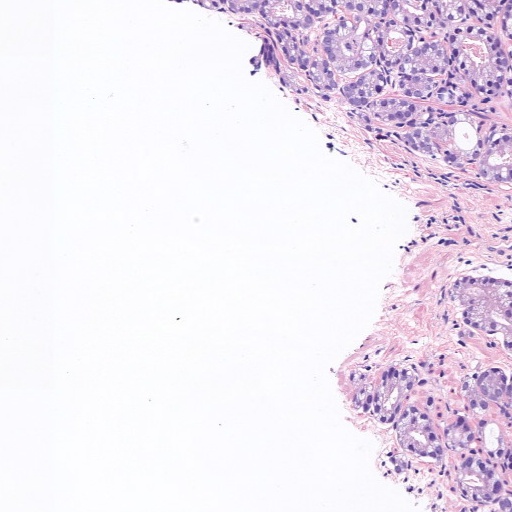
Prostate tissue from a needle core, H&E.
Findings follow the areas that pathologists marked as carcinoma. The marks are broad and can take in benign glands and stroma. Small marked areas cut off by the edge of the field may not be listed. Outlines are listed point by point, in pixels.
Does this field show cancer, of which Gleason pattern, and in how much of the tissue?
Yes: prostatic adenocarcinoma, Gleason pattern 3.
Pattern 3 in about 90% of the tissue.
Pattern 3:
(166, 0) (231, 16) (315, 124) (340, 107) (323, 136) (346, 156) (363, 147) (412, 186) (511, 186) (511, 0)
(503, 259) (422, 292) (368, 334) (343, 368) (340, 394) (353, 424) (387, 438) (381, 460) (410, 496) (425, 498) (425, 511) (511, 511) (511, 264)